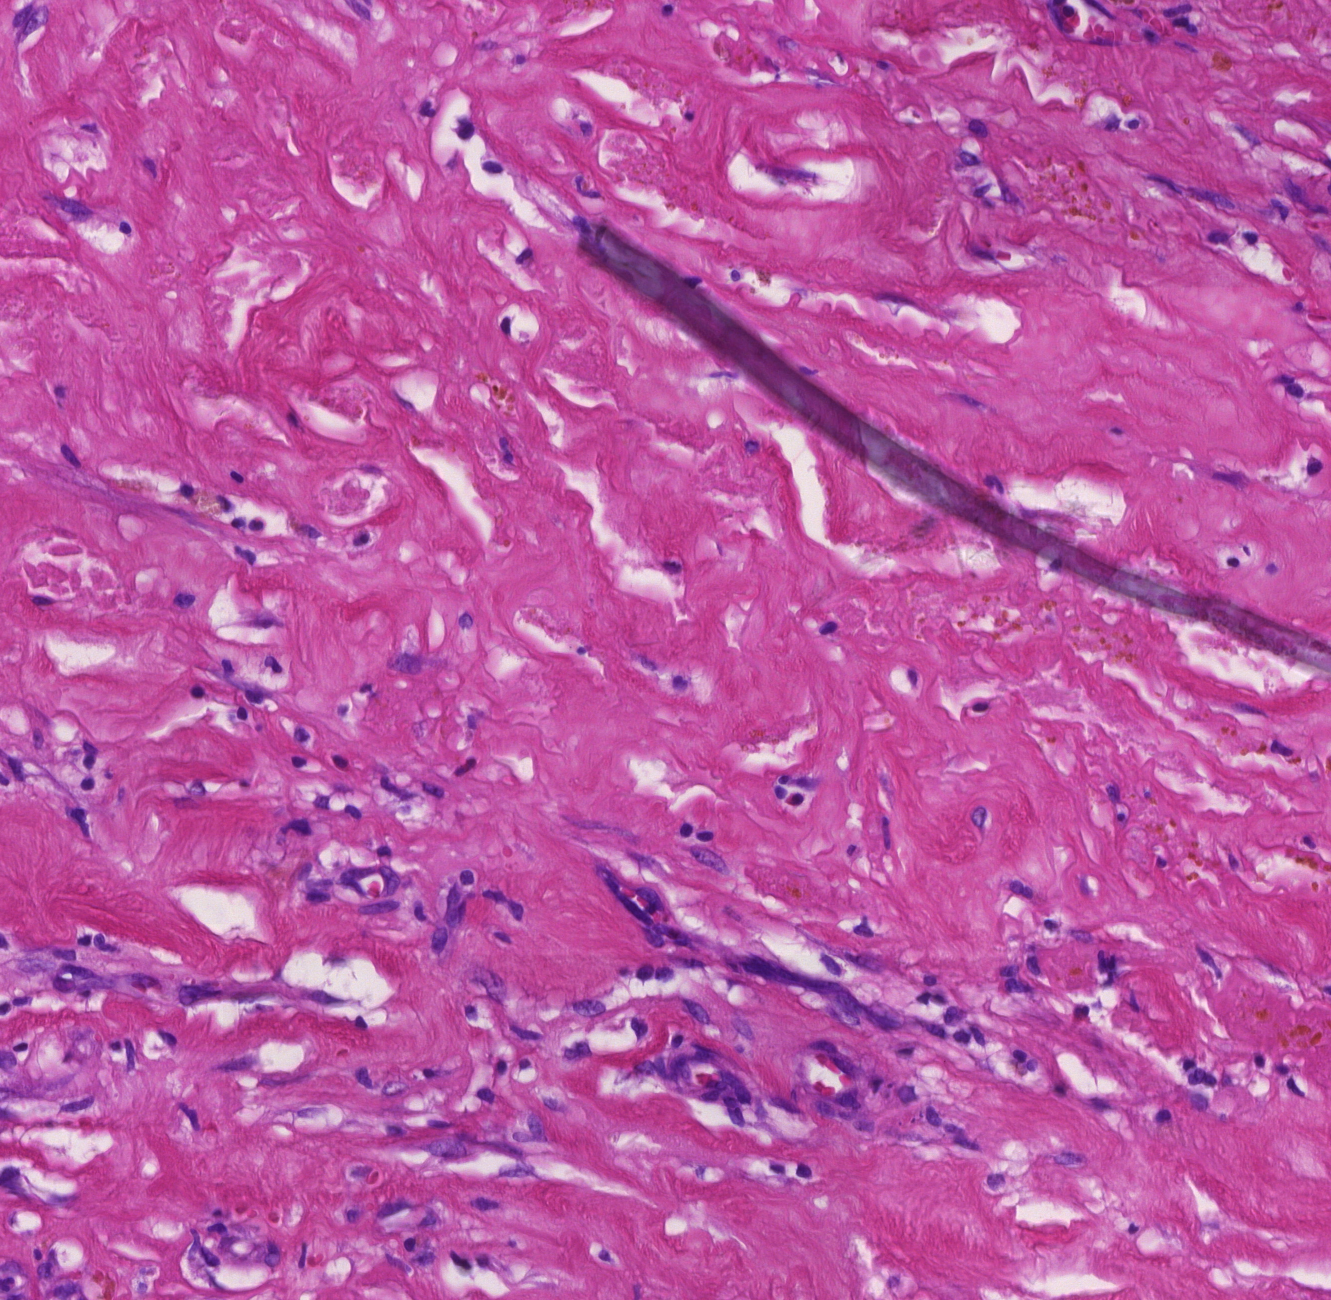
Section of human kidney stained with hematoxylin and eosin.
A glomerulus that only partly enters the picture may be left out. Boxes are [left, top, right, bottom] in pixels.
This field holds no glomerulus.